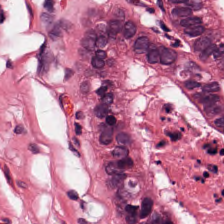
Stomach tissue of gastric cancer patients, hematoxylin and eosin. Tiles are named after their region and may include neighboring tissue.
Region of tumor epithelium.
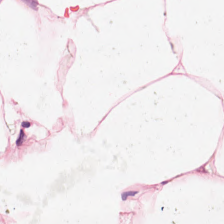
Region of adipose tissue.
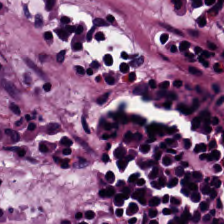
Region of lymphocyte aggregate.
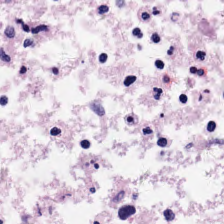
Region of debris.
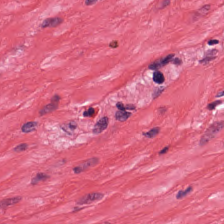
Region of smooth muscle.
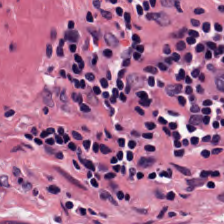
Region of lymphocyte aggregate.